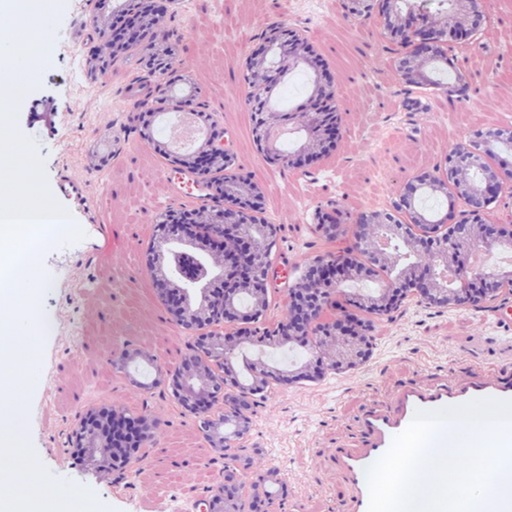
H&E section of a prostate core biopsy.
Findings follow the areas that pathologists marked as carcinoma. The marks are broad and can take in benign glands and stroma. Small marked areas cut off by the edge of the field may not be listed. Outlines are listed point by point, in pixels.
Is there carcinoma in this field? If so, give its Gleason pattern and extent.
Yes: prostatic adenocarcinoma, Gleason pattern 4.
Pattern 4 in about 60% of the tissue.
Pattern 4:
(511, 0) (330, 0) (340, 17) (382, 27) (399, 74) (435, 99) (455, 133) (437, 162) (378, 213) (358, 213) (347, 196) (326, 198) (315, 185) (314, 169) (340, 143) (347, 102) (340, 74) (304, 28) (273, 19) (248, 36) (235, 33) (231, 43) (252, 139) (273, 159) (270, 190) (183, 67) (179, 0) (86, 1) (71, 35) (93, 86) (105, 90) (127, 68) (140, 71) (122, 92) (127, 115) (87, 135) (85, 182) (145, 141) (159, 141) (173, 183) (228, 201) (166, 211) (142, 234) (150, 278) (187, 353) (170, 364) (129, 340) (118, 355) (126, 396) (95, 402) (80, 417) (85, 465) (111, 498) (132, 484) (163, 433) (156, 390) (170, 386) (214, 455) (205, 511) (289, 510) (291, 481) (263, 454) (265, 435) (255, 429) (265, 398) (360, 365) (375, 351) (373, 316) (396, 309) (405, 292) (419, 308) (436, 310) (487, 308) (511, 288)